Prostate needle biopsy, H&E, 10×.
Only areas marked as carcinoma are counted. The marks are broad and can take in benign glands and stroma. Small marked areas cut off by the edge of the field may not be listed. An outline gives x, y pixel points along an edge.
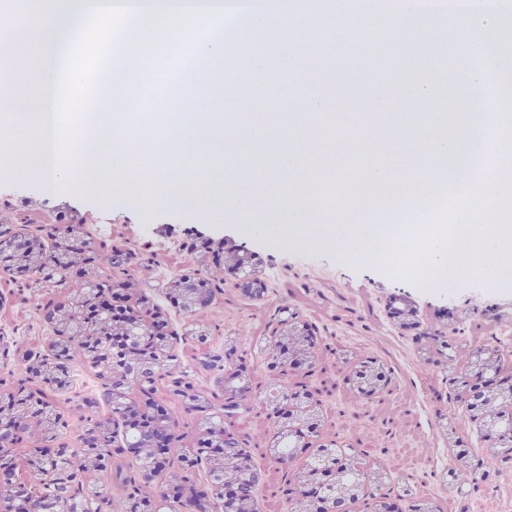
Diagnosis: adenocarcinoma
Gleason pattern 4: nearly all of the tissue
Pattern 4:
0,202 0,511 511,511 511,315 207,239 135,254